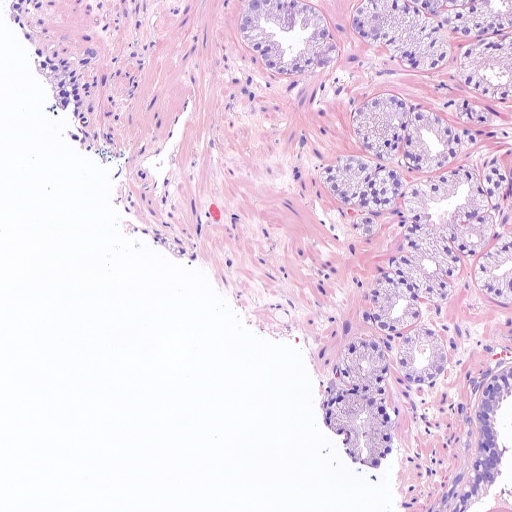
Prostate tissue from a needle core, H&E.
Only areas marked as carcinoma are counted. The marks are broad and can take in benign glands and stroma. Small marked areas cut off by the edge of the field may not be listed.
Adenocarcinoma, Gleason pattern 3 in about 55% of the tissue.